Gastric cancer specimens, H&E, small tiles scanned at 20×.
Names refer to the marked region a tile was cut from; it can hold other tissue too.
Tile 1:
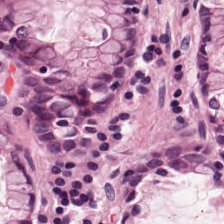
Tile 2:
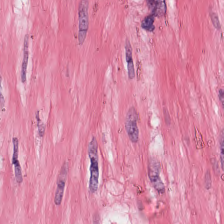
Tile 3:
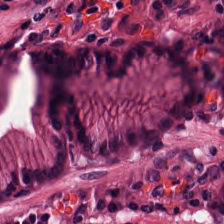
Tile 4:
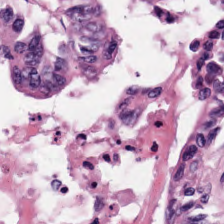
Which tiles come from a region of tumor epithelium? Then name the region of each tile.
Tile 4.
Tile 1: normal mucosa.
Tile 2: muscle.
Tile 3: normal mucosa.
Tile 4: tumor epithelium.